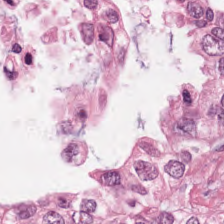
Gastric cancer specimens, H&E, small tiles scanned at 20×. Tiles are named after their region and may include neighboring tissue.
Region of tumor epithelium.
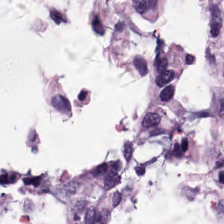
Region of debris.
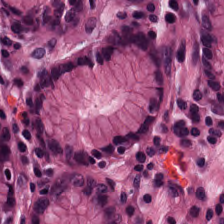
Region of normal gastric mucosa.
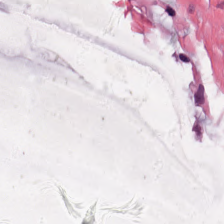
Region of mucin.
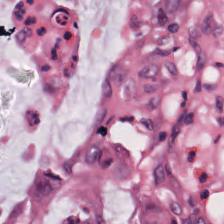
Region of tumor epithelium.
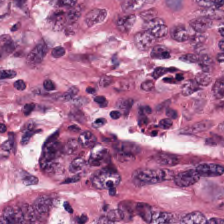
Region of tumor epithelium.